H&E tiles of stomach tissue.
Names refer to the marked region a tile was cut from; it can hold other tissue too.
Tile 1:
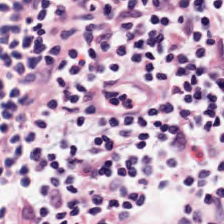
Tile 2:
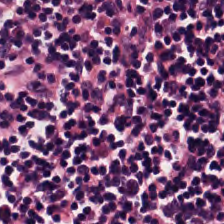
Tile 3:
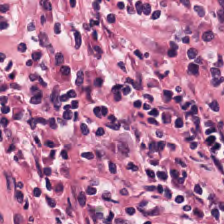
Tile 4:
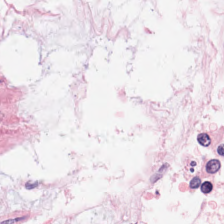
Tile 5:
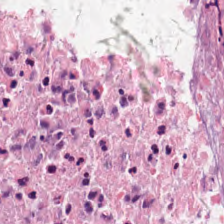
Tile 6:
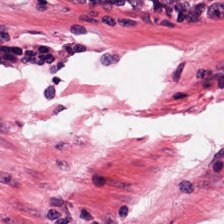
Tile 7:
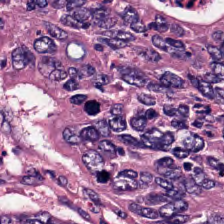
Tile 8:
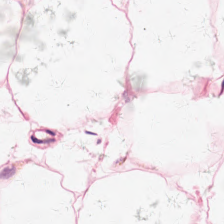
Tile 1: lymphocyte aggregate.
Tile 2: lymphocyte aggregate.
Tile 3: lymphocyte aggregate.
Tile 4: mucin.
Tile 5: debris.
Tile 6: smooth muscle.
Tile 7: tumor epithelium.
Tile 8: adipose tissue.